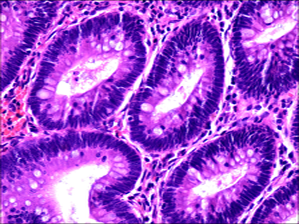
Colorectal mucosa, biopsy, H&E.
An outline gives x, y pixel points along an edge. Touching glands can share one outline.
This is low-grade intraepithelial neoplasia.
Epithelium:
58,0 0,0 0,90 14,77 39,30 56,14
139,151 86,132 12,150 0,158 0,223 138,223 120,198 139,176
142,20 129,12 121,20 98,15 50,44 28,99 32,116 60,129 110,115 143,67
208,22 192,20 166,42 133,98 128,125 144,146 161,150 192,137 217,109 223,56 220,34
276,133 252,124 192,153 167,183 164,217 169,223 234,223 269,182
246,0 234,20 232,38 240,65 238,86 249,96 286,91 298,80 298,0
298,177 288,182 286,187 280,187 269,195 254,213 251,223 298,223